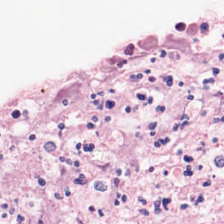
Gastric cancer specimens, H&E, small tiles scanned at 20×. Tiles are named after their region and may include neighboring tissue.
Debris.
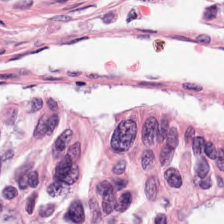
Tumor epithelium.
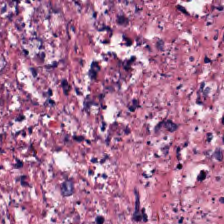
Debris.
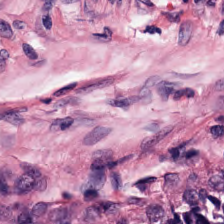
Stroma.
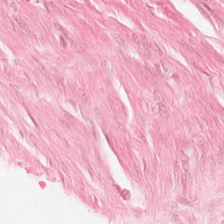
Smooth muscle.
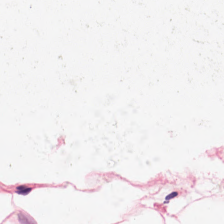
Adipose tissue.